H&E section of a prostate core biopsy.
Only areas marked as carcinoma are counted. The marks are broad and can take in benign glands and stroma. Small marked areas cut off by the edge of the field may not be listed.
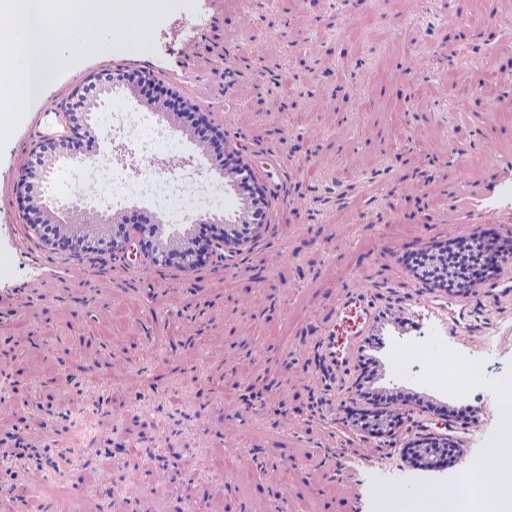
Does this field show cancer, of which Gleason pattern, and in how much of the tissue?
Benign prostatic tissue; no carcinoma.